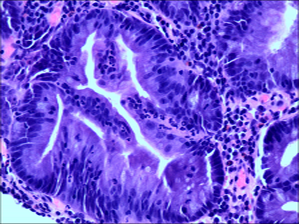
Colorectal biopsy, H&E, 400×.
Impression: low-grade dysplasia (intraepithelial neoplasia).